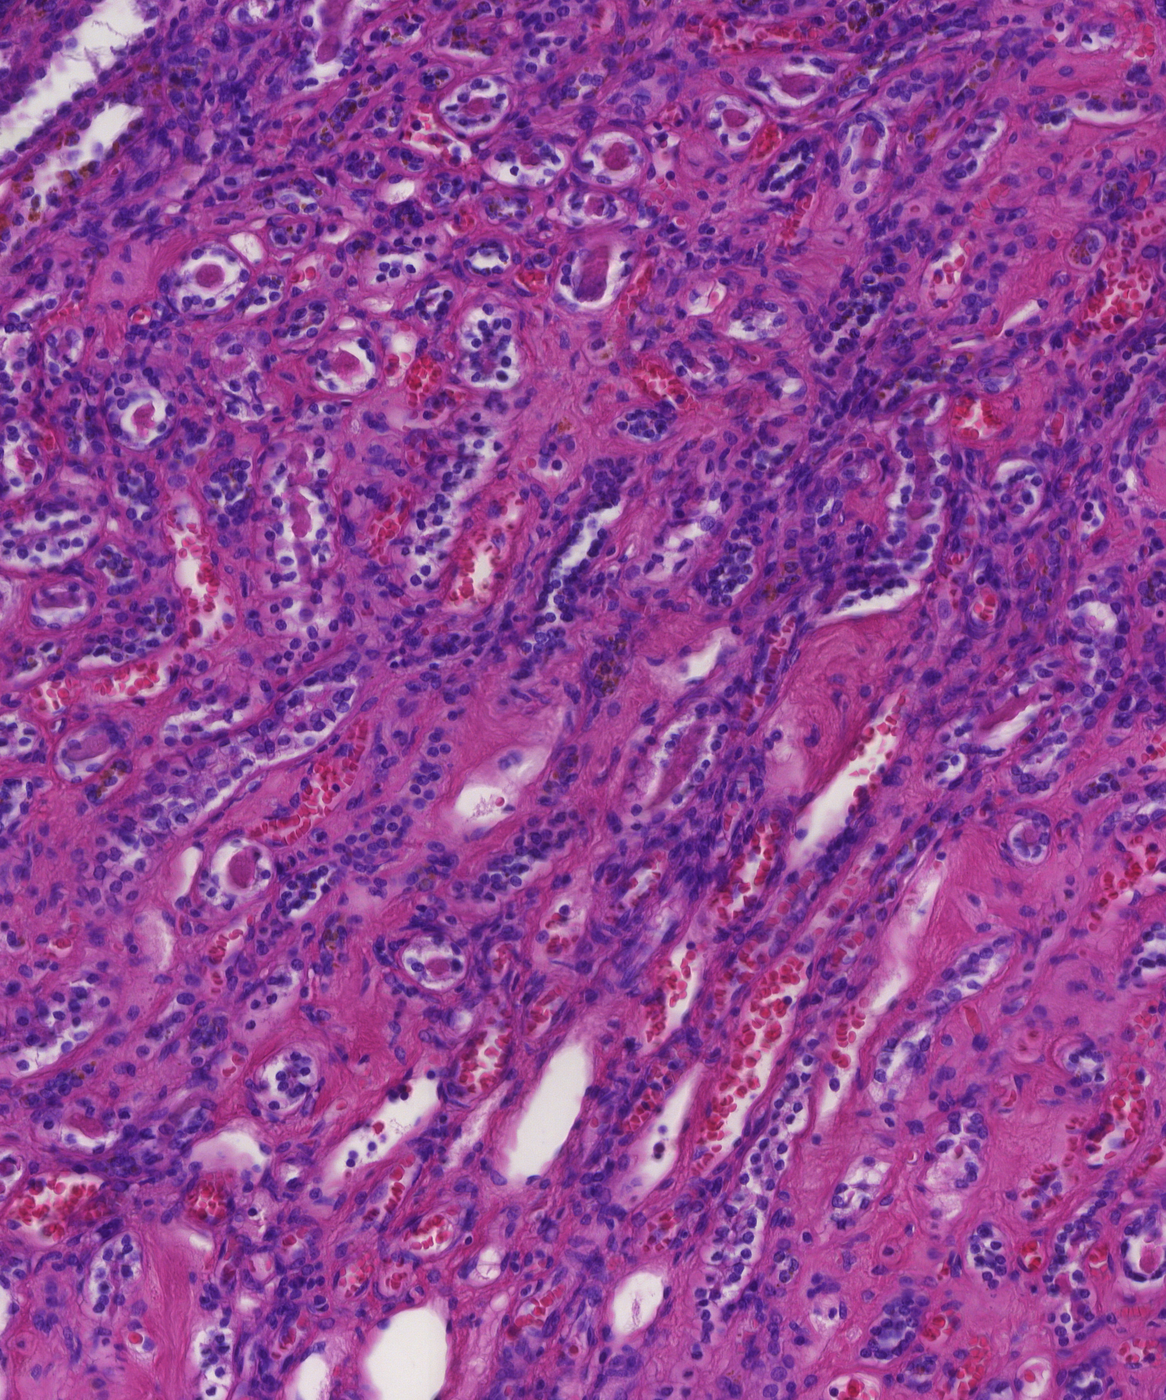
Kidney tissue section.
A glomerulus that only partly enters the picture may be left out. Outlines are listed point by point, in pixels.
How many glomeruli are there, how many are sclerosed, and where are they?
No glomeruli in this field.